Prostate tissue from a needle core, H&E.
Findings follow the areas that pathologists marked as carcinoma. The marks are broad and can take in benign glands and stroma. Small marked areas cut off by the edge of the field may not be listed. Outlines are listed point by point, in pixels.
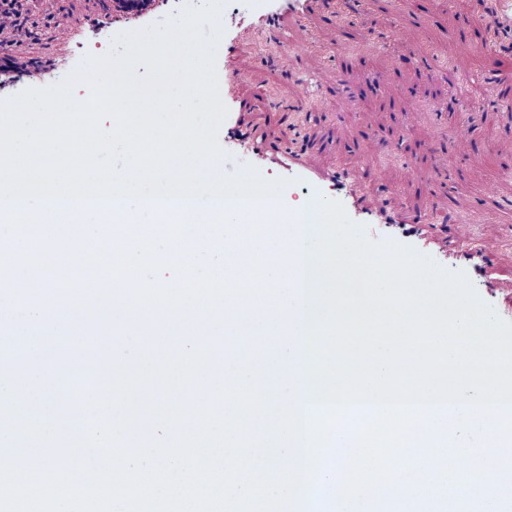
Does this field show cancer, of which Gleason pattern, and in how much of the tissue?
Benign prostatic tissue; no carcinoma.